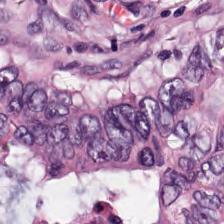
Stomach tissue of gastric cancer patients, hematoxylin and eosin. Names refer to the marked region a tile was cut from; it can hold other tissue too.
Tissue type: tumor epithelium.
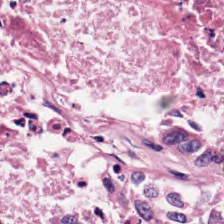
Tissue type: debris.
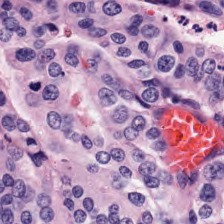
Tissue type: tumor epithelium.
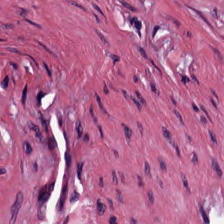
Tissue type: muscle.